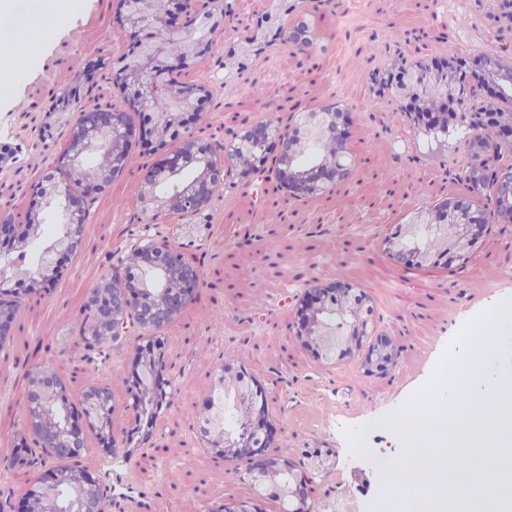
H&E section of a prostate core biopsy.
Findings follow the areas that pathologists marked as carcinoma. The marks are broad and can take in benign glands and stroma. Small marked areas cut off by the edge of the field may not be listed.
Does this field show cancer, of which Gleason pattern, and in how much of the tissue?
Yes: adenocarcinoma of the prostate, Gleason pattern 3.
Pattern 3 in about 70% of the tissue.